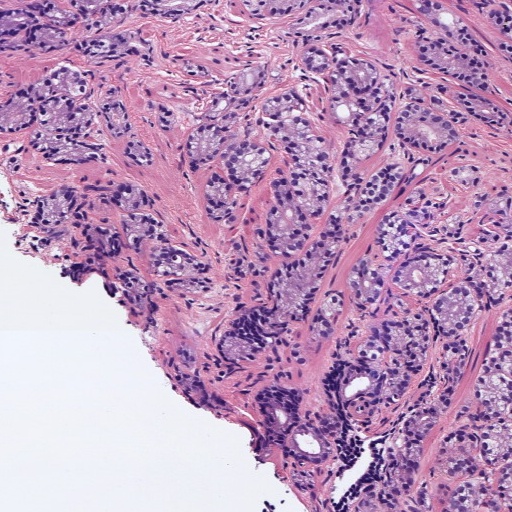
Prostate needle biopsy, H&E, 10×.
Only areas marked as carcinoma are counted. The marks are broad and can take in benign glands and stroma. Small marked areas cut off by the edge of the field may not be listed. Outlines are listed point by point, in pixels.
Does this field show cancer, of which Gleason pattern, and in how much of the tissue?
Yes: prostatic adenocarcinoma, Gleason patterns 3 and 4.
Pattern 3 in about 80% and pattern 4 in about 5% of the tissue.
Pattern 3:
32,0 0,80 19,226 67,268 139,274 227,413 328,479 481,309 445,216 456,150 511,128 495,60 444,0
Pattern 4:
511,287 428,450 427,477 443,511 511,511